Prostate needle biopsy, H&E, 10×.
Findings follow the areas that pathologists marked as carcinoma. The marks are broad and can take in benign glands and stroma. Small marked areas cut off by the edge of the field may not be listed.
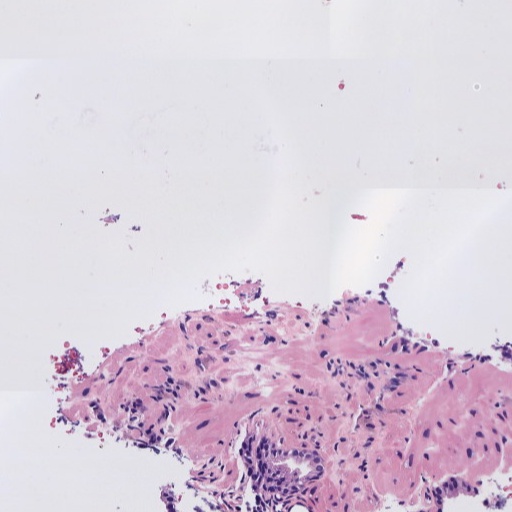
No carcinoma. Benign prostate.